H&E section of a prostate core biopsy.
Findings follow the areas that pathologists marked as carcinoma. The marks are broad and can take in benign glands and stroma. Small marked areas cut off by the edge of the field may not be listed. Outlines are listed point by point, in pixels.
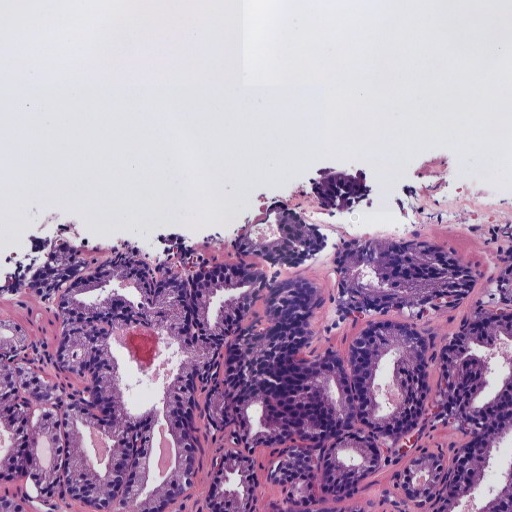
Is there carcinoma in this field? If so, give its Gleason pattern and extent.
Yes: prostatic adenocarcinoma, Gleason pattern 3.
Pattern 3 in about 85% of the tissue.
Pattern 3:
511,226 484,275 374,243 316,279 311,217 237,226 188,275 51,256 36,343 0,316 0,511 511,511